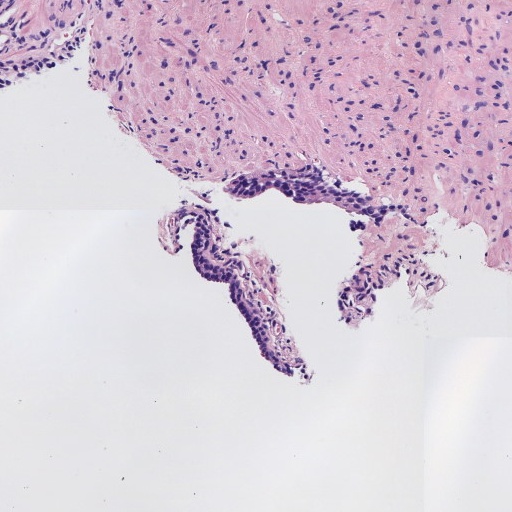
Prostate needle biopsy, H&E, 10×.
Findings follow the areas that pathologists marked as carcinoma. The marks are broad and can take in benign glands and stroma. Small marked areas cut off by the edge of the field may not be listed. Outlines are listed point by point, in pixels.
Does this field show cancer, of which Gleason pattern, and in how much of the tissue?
Benign prostatic tissue; no carcinoma.